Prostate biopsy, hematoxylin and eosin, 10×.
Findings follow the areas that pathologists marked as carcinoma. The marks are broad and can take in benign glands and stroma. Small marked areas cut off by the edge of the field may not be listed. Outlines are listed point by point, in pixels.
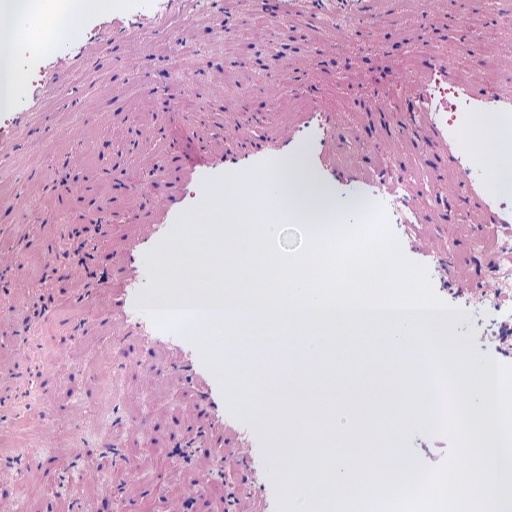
No carcinoma. Benign prostate.